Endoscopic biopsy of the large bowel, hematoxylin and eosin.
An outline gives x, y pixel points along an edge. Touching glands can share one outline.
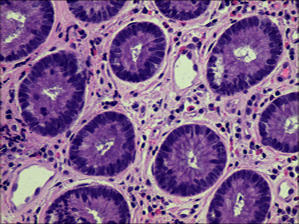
Glands:
47,0 0,0 0,59 12,60 26,55 46,37 52,24 52,9
70,54 41,59 20,87 22,115 37,133 62,132 76,113 84,78 76,72 76,60
128,206 111,187 69,190 49,207 46,223 129,223
67,0 71,5 71,9 76,16 86,21 106,19 109,15 114,15 117,9 125,0
123,115 113,112 100,114 73,140 70,158 82,171 113,174 126,166 130,160 133,132
156,26 139,23 115,37 110,63 121,79 139,81 147,78 154,71 154,65 160,62 164,39
155,3 164,14 172,18 189,19 199,15 209,0 155,0
198,125 175,129 162,144 155,173 163,188 183,195 193,194 211,183 223,168 222,143 209,128
275,27 253,17 235,23 223,33 208,62 210,86 231,94 270,72 280,50 280,35
267,184 261,177 246,170 232,174 210,202 207,214 210,223 260,223 268,208
298,93 277,98 262,112 259,131 263,144 286,152 298,150
Impression: low-grade dysplasia (intraepithelial neoplasia).